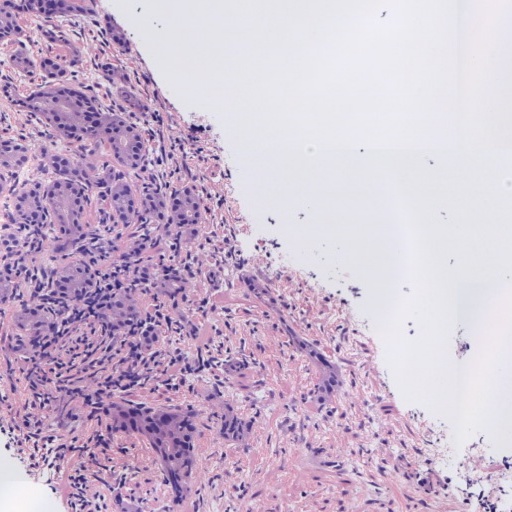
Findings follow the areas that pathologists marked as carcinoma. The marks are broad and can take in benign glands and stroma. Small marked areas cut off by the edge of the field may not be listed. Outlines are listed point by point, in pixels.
Prostate tissue from a needle core, H&E.
Diagnosis: adenocarcinoma
Gleason pattern 4: about 75% of the tissue
Cribriform pattern: absent.
Pattern 4:
(0, 0) (0, 409) (62, 511) (206, 511) (202, 458) (258, 473) (286, 374) (338, 420) (341, 364) (89, 1)